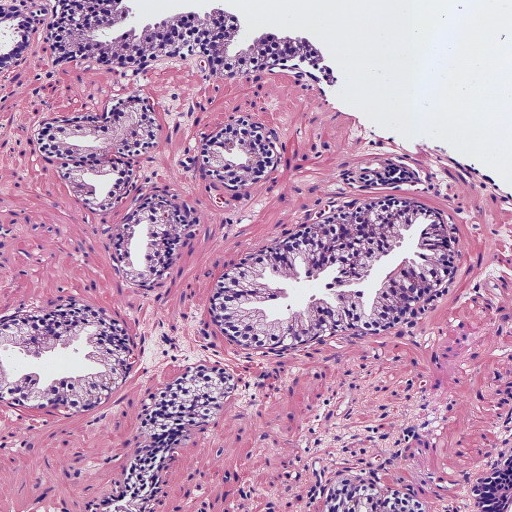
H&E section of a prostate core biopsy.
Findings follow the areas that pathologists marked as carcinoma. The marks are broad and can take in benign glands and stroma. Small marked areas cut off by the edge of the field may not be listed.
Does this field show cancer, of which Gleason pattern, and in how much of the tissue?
No carcinoma. Benign prostate.